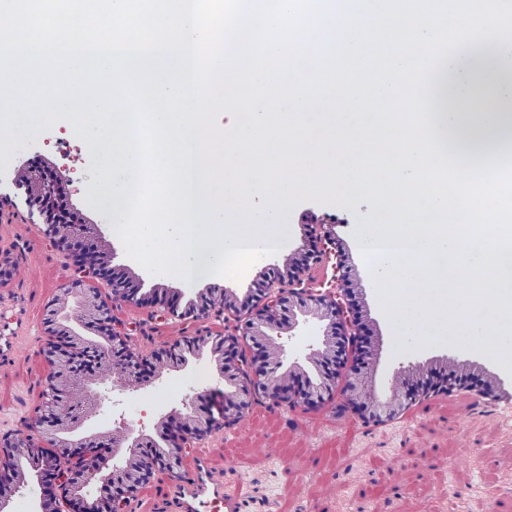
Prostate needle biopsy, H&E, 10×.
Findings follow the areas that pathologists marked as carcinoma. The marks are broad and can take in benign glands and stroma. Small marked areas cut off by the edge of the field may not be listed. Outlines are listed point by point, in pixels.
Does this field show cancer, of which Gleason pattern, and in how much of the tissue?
No carcinoma. Benign prostate.